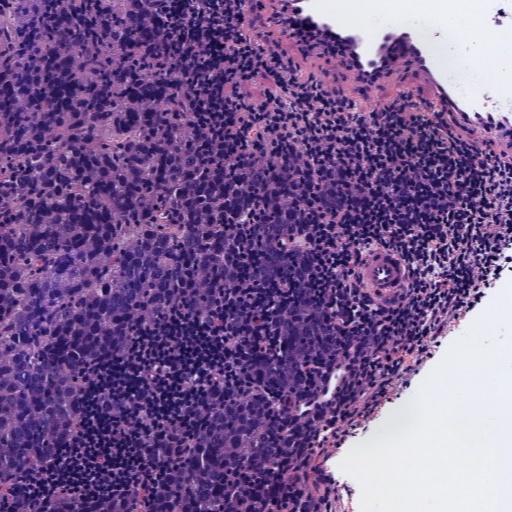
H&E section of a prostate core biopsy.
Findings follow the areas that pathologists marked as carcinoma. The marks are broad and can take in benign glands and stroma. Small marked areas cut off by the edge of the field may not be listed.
Adenocarcinoma, Gleason pattern 5 in about 75% of the tissue.